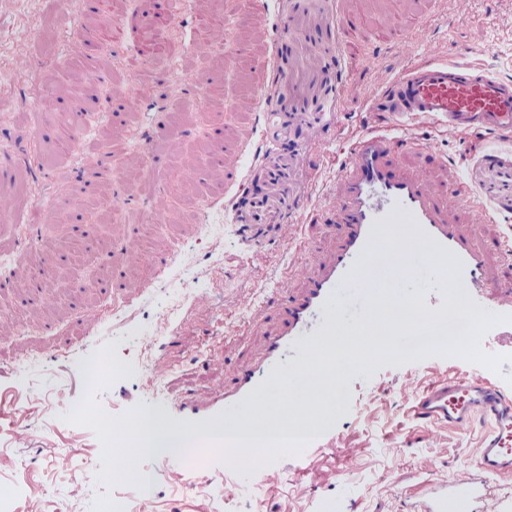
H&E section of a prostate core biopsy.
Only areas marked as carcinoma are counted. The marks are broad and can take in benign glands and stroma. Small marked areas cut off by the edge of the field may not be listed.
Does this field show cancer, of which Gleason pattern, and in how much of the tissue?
Benign prostatic tissue; no carcinoma.